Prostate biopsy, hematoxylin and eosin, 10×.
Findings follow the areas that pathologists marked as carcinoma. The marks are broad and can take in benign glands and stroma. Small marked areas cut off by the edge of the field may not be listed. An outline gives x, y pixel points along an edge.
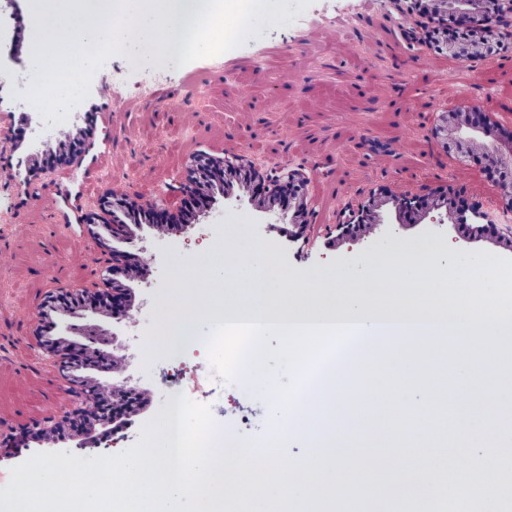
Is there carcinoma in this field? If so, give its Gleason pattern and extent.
No carcinoma. Benign prostate.